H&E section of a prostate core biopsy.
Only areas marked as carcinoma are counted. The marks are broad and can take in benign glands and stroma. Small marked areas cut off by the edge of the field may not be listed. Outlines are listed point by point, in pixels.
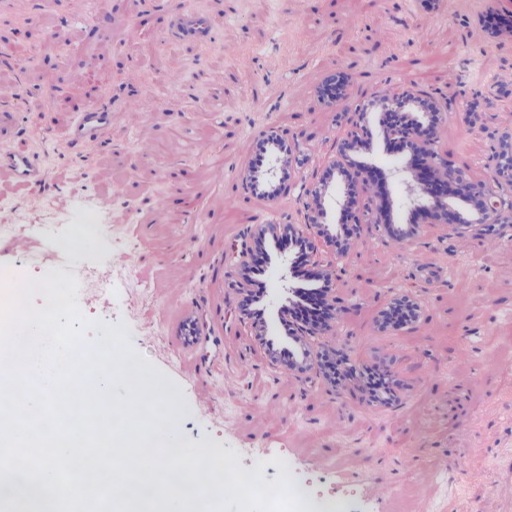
No carcinoma. Benign prostate.